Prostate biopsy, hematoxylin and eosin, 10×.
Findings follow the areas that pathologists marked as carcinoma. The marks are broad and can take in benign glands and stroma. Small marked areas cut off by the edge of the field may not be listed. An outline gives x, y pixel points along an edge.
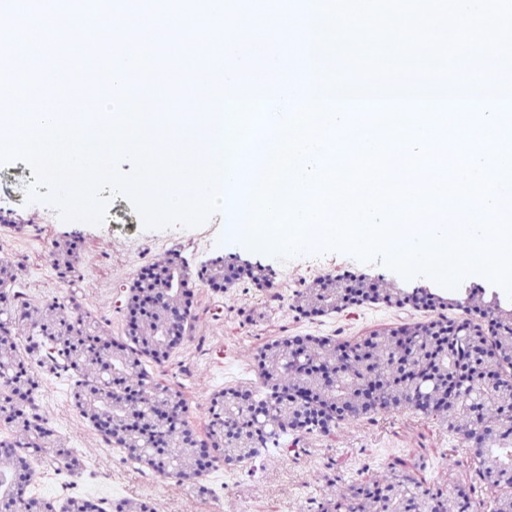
Adenocarcinoma, Gleason pattern 4 in nearly all of the tissue.
Pattern 4:
(0, 169) (0, 511) (511, 511) (495, 288) (202, 255) (216, 218) (140, 233) (120, 196) (104, 231) (57, 228)